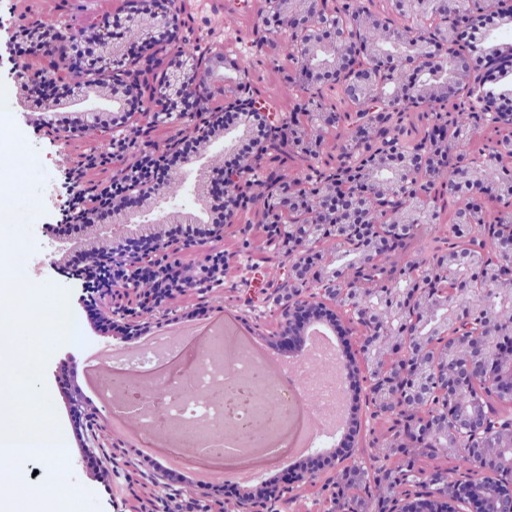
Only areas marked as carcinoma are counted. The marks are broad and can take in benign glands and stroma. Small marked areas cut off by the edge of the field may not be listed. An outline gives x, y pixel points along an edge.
Prostate needle biopsy, H&E, 10×.
Adenocarcinoma, Gleason pattern 4 in about 40% of the tissue.
Pattern 4:
(199, 0) (277, 111) (247, 235) (362, 322) (345, 443) (511, 467) (511, 133) (455, 95) (459, 0)